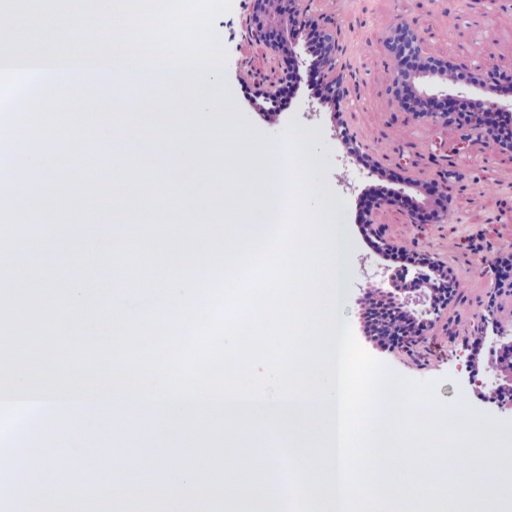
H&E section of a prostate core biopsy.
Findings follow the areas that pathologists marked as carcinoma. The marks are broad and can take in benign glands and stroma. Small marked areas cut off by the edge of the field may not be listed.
No carcinoma. Benign prostate.